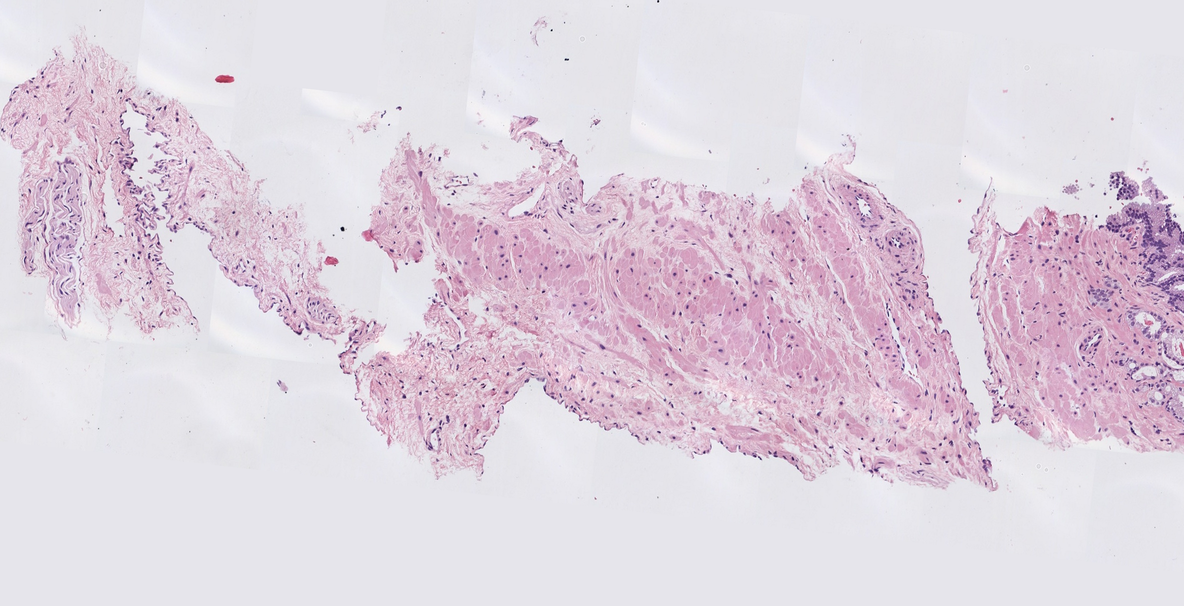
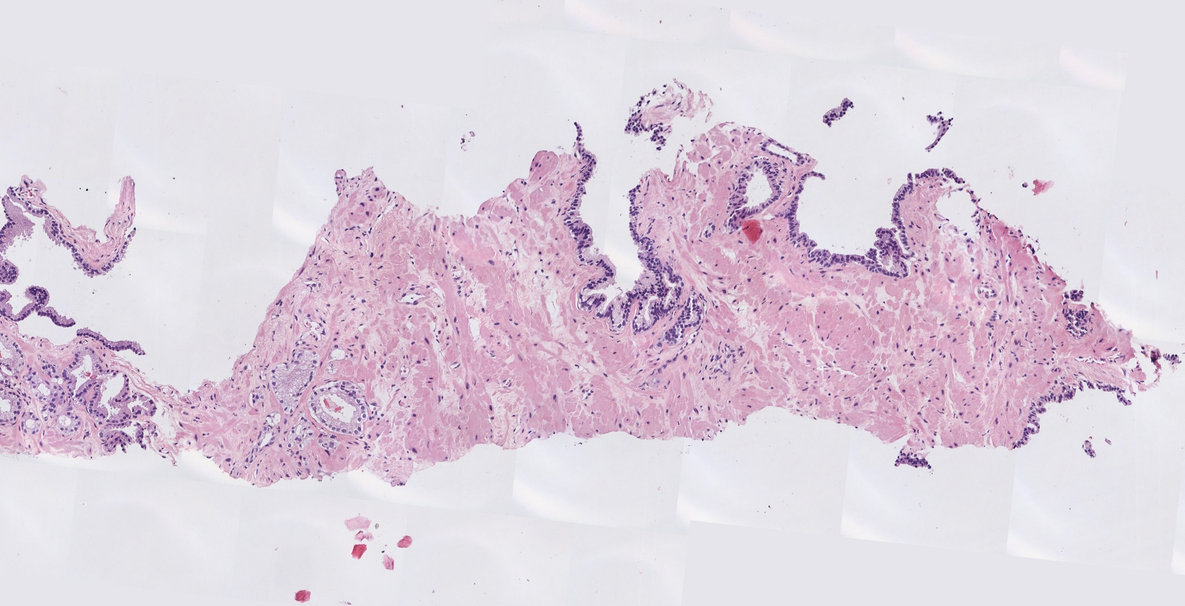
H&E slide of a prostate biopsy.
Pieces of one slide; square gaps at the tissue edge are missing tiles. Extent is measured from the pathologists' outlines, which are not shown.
Adenocarcinoma of the prostate. The tumor in these pieces is Gleason pattern 3 and involves about 5% of the tissue.
The biopsy was reported as Gleason score 3+4=7, grade group 2.